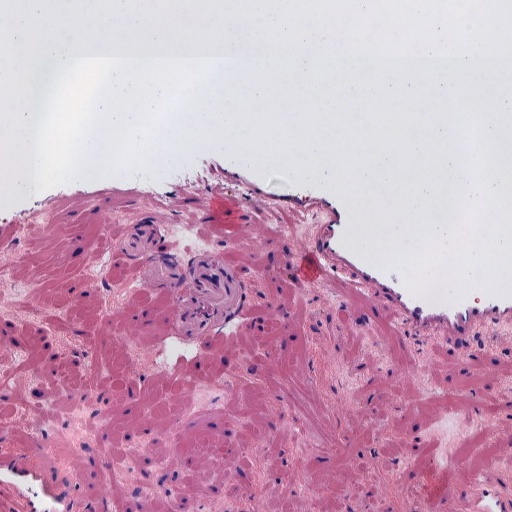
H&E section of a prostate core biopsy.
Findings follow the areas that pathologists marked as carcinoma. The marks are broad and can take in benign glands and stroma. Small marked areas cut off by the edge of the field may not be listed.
No carcinoma. Benign prostate.